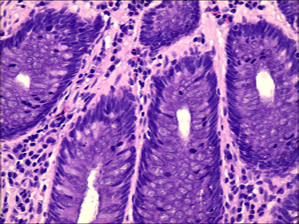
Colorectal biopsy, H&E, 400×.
The tissue shows benign colorectal glands without dysplasia.